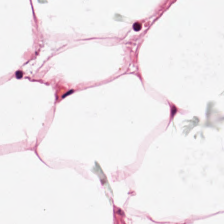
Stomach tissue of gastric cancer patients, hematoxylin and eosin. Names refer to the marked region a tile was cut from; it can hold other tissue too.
Tissue class: adipose tissue.